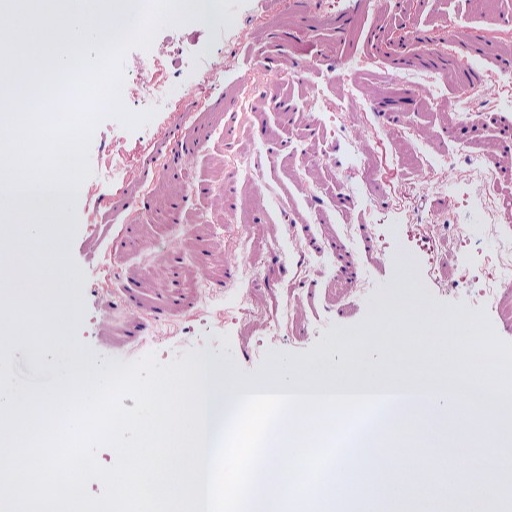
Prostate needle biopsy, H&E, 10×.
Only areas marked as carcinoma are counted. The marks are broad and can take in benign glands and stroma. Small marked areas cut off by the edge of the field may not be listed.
Benign prostatic tissue; no carcinoma.